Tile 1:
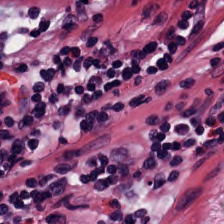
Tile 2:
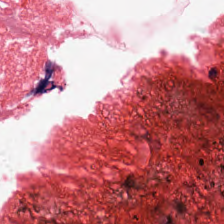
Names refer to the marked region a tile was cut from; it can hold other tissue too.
Stomach tissue of gastric cancer patients, hematoxylin and eosin.
Tile 1: lymphocyte aggregate.
Tile 2: debris.